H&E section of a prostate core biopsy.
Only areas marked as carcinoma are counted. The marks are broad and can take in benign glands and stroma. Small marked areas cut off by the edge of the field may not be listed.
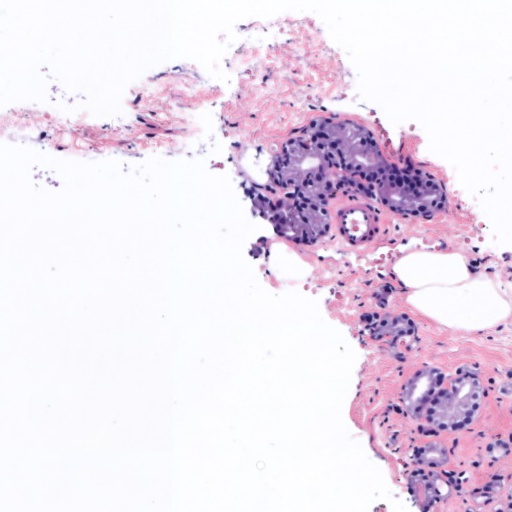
Diagnosis: adenocarcinoma
Gleason pattern 4: about 35% of the tissue
No cribriform glands.